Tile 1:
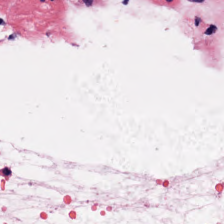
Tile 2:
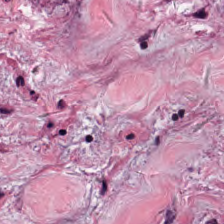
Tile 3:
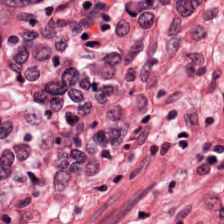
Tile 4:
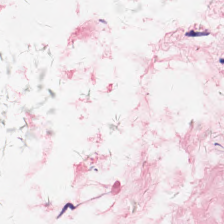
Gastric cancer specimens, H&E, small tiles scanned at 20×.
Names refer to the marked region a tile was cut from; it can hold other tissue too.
Tile 1: mucin.
Tile 2: stroma.
Tile 3: tumor epithelium.
Tile 4: mucin.